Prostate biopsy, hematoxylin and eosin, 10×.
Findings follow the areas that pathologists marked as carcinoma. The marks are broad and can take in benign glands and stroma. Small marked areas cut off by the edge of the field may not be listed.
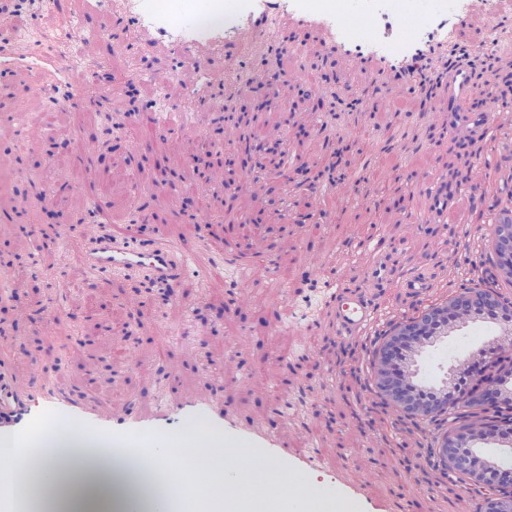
Benign prostatic tissue; no carcinoma.